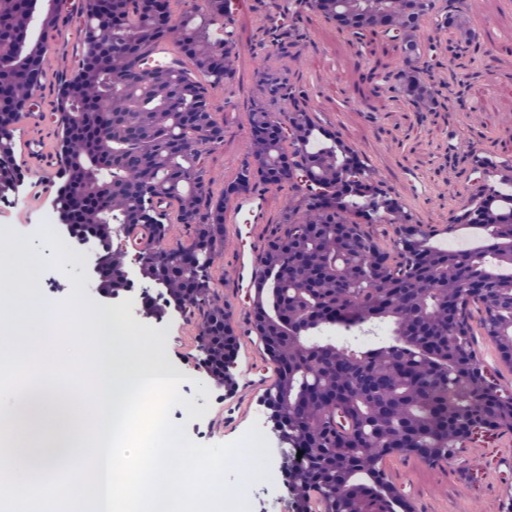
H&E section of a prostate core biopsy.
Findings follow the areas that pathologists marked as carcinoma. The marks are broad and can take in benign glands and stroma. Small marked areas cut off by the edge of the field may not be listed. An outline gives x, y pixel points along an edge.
Diagnosis: adenocarcinoma of the prostate
Gleason pattern 4: about 75% of the tissue
There is a cribriform component.
Pattern 4:
72,0 0,0 0,151 19,153 19,126 40,60
84,0 57,219 96,270 116,248 152,270 214,389 263,396 307,511 416,511 396,463 511,442 511,186 434,232 307,75 243,73 231,0
275,0 326,21 337,33 383,51 393,64 414,122 421,133 433,131 433,65 426,58 421,32 470,24 472,12 465,0